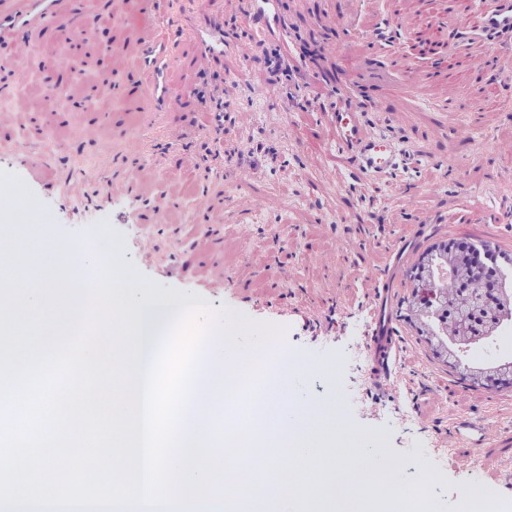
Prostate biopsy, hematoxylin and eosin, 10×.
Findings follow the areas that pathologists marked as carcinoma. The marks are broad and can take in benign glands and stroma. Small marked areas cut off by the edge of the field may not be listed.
Adenocarcinoma of the prostate, Gleason pattern 4 in about 10% of the tissue.
Cribriform pattern: absent.